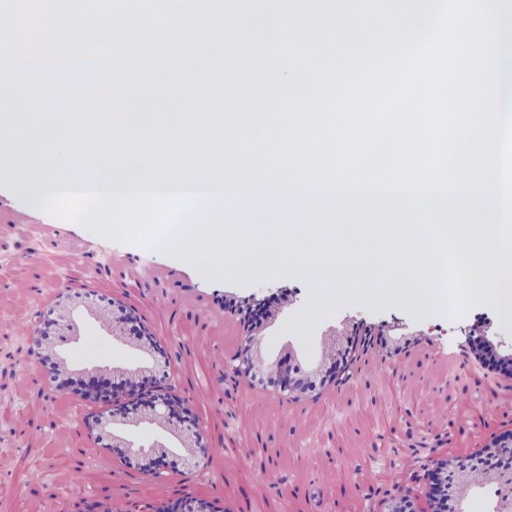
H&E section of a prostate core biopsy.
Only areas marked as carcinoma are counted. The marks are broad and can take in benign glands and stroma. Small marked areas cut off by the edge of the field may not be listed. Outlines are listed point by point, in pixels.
No carcinoma. Benign prostate.